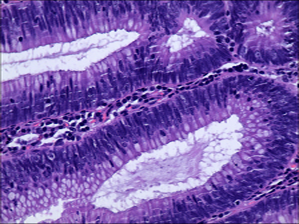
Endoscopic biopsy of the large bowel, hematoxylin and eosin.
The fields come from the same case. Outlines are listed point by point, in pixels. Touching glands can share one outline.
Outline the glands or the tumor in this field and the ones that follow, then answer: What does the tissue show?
Glands in the picture above:
(0, 129) (227, 62) (298, 62) (298, 0) (0, 0)
(298, 98) (270, 78) (229, 77) (0, 165) (0, 223) (207, 219) (280, 175) (298, 149)
(298, 190) (274, 193) (217, 223) (298, 223)
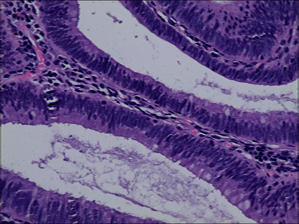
Glands in the picture above:
(0, 14) (0, 76) (14, 76) (32, 70) (38, 62) (32, 44)
(0, 87) (0, 211) (30, 223) (298, 223) (297, 180) (270, 178) (208, 138) (76, 92)
(35, 0) (47, 36) (82, 67) (197, 124) (298, 145) (298, 52) (253, 72) (194, 47) (142, 0)
(159, 0) (191, 32) (229, 54) (268, 55) (298, 25) (298, 0)
Low-grade dysplasia (intraepithelial neoplasia).